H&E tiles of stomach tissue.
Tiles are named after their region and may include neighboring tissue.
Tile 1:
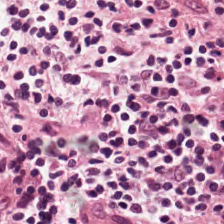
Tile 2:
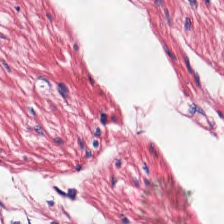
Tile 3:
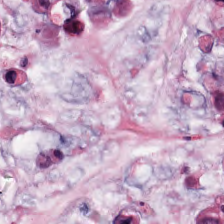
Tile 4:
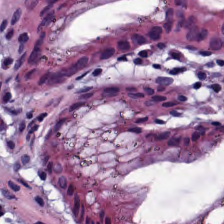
Tile 1: lymphocyte aggregate.
Tile 2: smooth muscle.
Tile 3: mucin.
Tile 4: normal gastric mucosa.